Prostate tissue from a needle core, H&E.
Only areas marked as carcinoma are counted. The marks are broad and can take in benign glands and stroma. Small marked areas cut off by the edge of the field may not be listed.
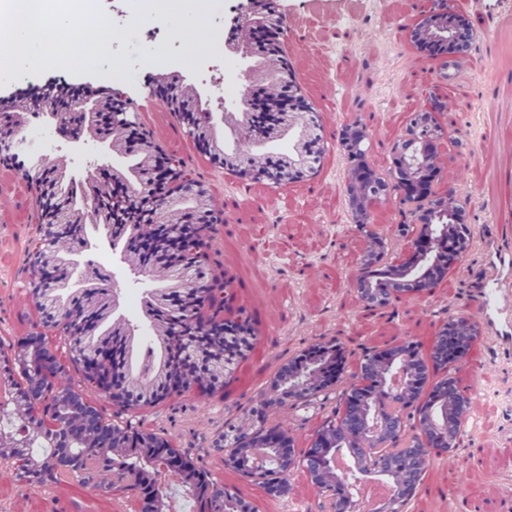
Adenocarcinoma of the prostate, Gleason pattern 3 in about 20% and pattern 4 in about 5% of the tissue.